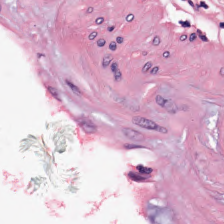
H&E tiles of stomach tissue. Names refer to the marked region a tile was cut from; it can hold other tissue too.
Tissue class: stroma.
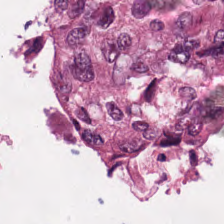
Tissue class: tumor epithelium.
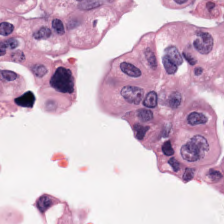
Tissue class: tumor epithelium.
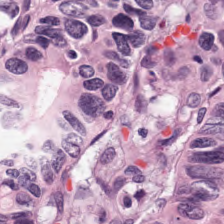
Tissue class: tumor epithelium.